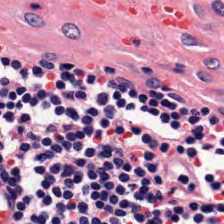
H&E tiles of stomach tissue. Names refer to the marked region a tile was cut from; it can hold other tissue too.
Lymphocyte aggregate.
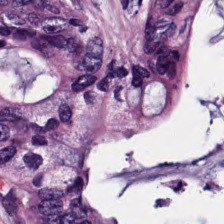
Tumor epithelium.
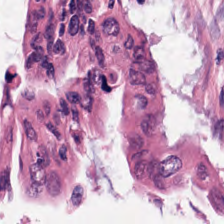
Tumor epithelium.
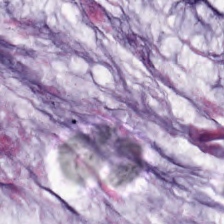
Mucin.